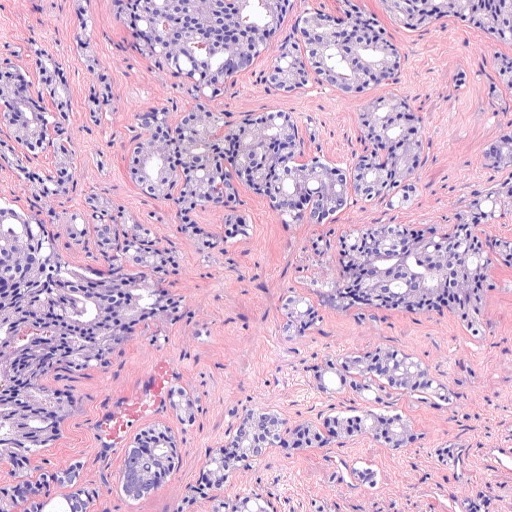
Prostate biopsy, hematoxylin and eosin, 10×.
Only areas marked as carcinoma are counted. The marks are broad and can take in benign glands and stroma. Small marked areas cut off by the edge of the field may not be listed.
Adenocarcinoma of the prostate, Gleason pattern 4 in about 45% of the tissue.
There is a cribriform component.